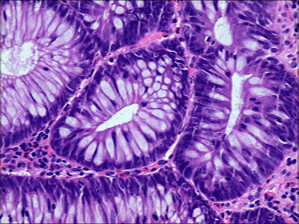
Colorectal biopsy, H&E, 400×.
This is low-grade dysplasia (intraepithelial neoplasia).